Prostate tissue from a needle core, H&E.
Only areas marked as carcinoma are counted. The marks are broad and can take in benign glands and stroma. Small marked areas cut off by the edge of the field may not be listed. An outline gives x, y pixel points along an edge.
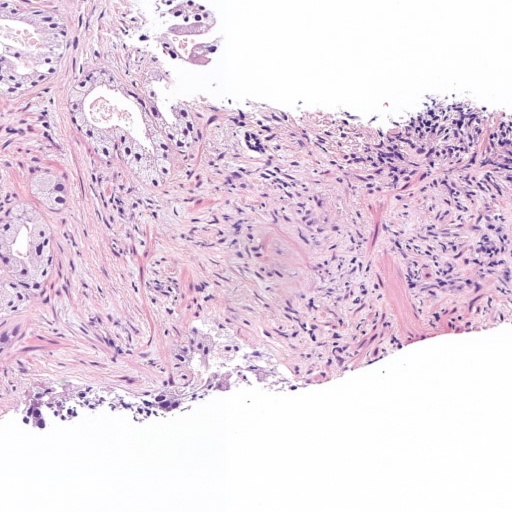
Adenocarcinoma, Gleason pattern 3 in about 30% of the tissue.
Pattern 3:
(0, 0) (0, 22) (21, 25) (20, 42) (0, 42) (0, 417) (72, 346) (137, 216) (182, 173) (162, 112) (92, 64) (63, 12)